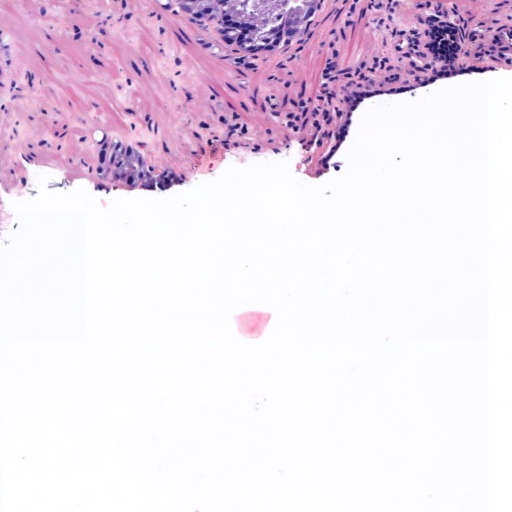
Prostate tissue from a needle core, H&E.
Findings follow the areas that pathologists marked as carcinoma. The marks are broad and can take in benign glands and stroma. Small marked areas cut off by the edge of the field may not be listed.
Diagnosis: adenocarcinoma
Gleason pattern 4: about 10% of the tissue